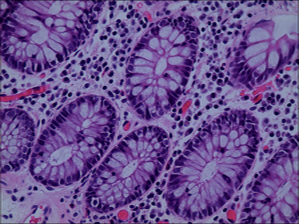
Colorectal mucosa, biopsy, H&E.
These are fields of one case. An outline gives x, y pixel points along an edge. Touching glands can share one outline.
Glands in the picture above:
0,55 10,67 28,73 48,68 54,59 67,59 96,22 102,0 6,0 7,9 0,16
20,108 0,110 0,172 17,170 29,153 34,125
106,98 82,96 63,108 35,144 32,174 44,184 70,184 97,162 114,133 114,109
161,128 141,127 126,135 91,176 87,201 99,212 141,195 159,174 168,142
189,20 163,20 141,38 131,53 126,91 131,105 147,118 174,107 187,81 199,33
243,110 225,111 198,133 175,161 180,170 170,177 166,201 186,220 220,207 250,167 259,131 256,119
298,133 259,172 240,223 298,223
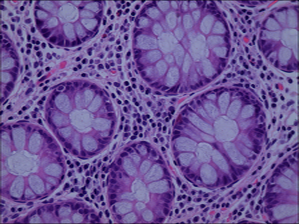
Glands in the picture above:
0,35 0,103 4,101 11,91 16,79 18,70 18,57 17,53 9,45 9,40
17,124 0,130 0,195 25,202 57,187 64,168 60,152 46,134
100,213 86,209 72,198 40,206 27,216 18,216 15,223 97,223
35,0 36,27 49,42 74,46 97,32 102,0
57,84 47,99 53,133 65,151 80,158 97,154 109,143 115,123 108,94 92,82
145,141 126,148 112,172 108,199 121,223 162,223 172,201 167,167
135,18 133,51 138,72 151,86 175,93 190,91 221,72 229,33 213,0 153,0
236,87 221,87 196,96 175,121 171,133 178,168 195,186 233,181 250,167 263,142 260,102
298,5 273,8 260,30 264,55 284,71 298,71
298,150 278,165 269,179 264,201 271,223 298,223
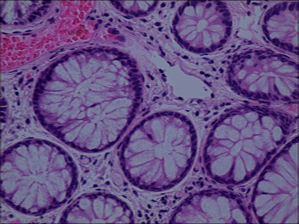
Glands in the picture above:
0,22 28,23 36,15 45,13 50,0 0,0
42,139 21,141 0,152 0,198 32,215 50,211 76,188 76,169 70,157 58,145
115,48 71,53 39,75 32,101 35,113 48,131 71,147 87,152 104,150 132,119 140,91 135,62
127,206 112,194 82,194 72,207 63,211 61,223 132,223
111,0 112,4 123,13 139,16 147,15 156,4 156,0
176,112 155,113 126,135 121,168 134,185 146,190 167,189 179,182 192,165 195,133 190,122
170,217 170,223 250,223 238,195 215,190 189,196
187,0 179,7 173,21 175,39 190,51 209,53 220,46 231,32 225,4 221,0
290,120 265,107 238,107 221,115 206,138 203,154 208,173 219,182 247,181 281,142
233,56 229,82 238,93 254,99 298,100 298,64 285,55 267,49
298,137 280,149 254,184 252,200 259,223 298,223
283,2 267,10 263,32 273,44 298,54 298,2 289,5
Findings: bland colorectal crypts without dysplasia.